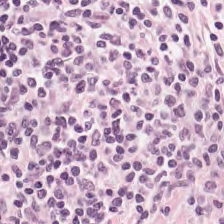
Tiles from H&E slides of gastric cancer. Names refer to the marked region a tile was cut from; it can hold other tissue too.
Region of lymphocyte aggregate.
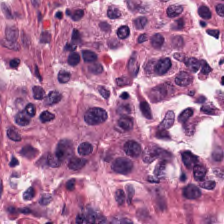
Region of tumor epithelium.
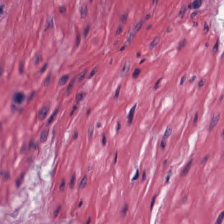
Region of smooth muscle.
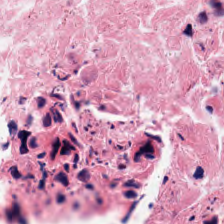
Region of debris.
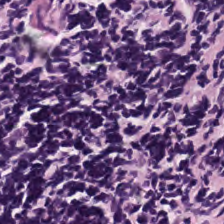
Region of lymphocyte aggregate.
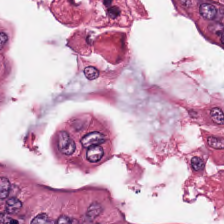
Region of tumor epithelium.